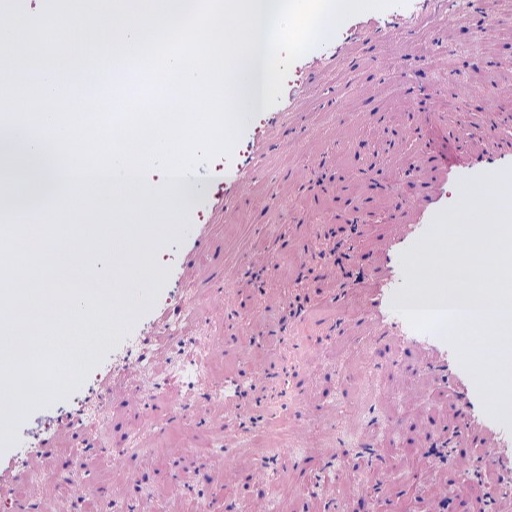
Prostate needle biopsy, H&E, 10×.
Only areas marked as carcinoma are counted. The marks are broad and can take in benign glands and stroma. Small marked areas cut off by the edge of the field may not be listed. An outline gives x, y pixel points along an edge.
Benign prostatic tissue; no carcinoma.